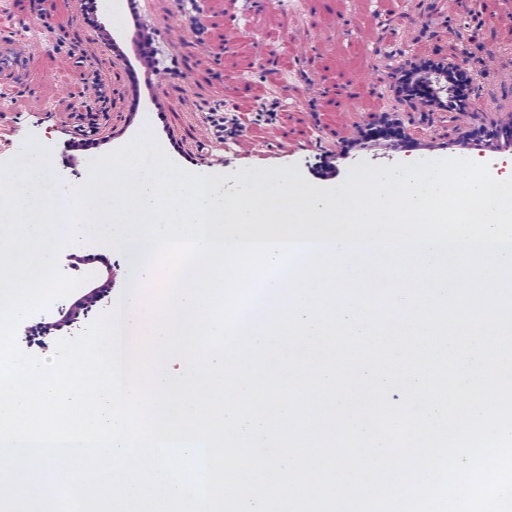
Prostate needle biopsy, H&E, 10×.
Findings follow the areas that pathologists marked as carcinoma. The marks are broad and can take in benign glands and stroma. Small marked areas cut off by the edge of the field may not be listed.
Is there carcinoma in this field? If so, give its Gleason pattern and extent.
Benign prostatic tissue; no carcinoma.